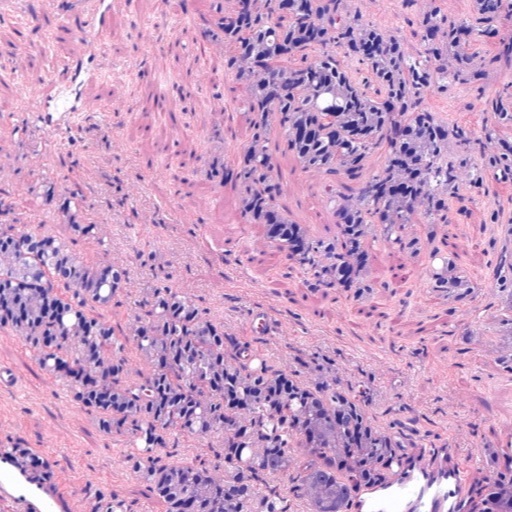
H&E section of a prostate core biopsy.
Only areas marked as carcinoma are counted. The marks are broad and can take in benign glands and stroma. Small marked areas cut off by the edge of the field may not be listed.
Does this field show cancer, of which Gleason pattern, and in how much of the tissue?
Yes: prostatic adenocarcinoma, Gleason pattern 5.
Pattern 5 in under 5% of the tissue.